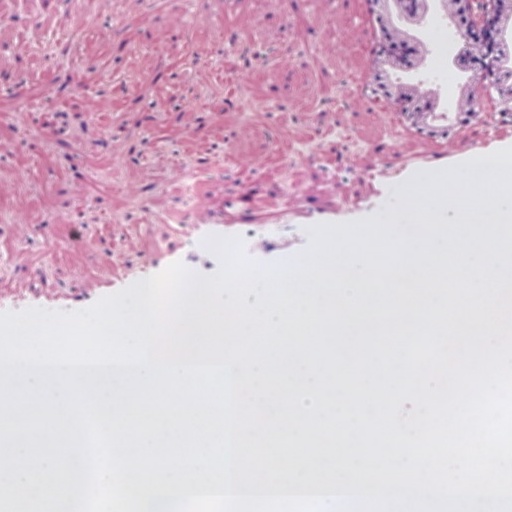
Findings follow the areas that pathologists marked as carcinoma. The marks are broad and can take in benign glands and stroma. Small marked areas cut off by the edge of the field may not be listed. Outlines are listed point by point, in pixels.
Prostate tissue from a needle core, H&E.
No carcinoma. Benign prostate.